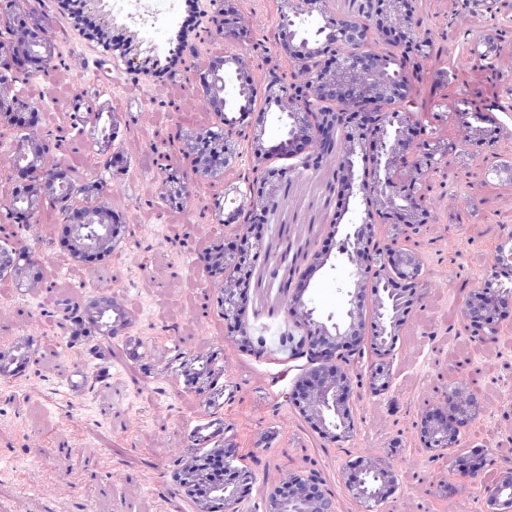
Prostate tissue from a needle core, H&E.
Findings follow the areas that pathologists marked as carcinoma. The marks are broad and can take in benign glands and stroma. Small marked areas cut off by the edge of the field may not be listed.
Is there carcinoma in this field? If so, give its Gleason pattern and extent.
Yes: adenocarcinoma of the prostate, Gleason pattern 3.
Pattern 3 in about 70% of the tissue.